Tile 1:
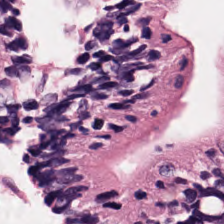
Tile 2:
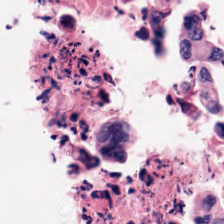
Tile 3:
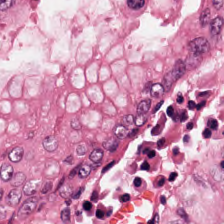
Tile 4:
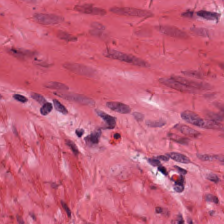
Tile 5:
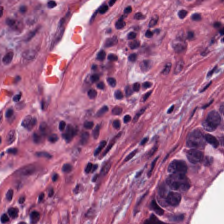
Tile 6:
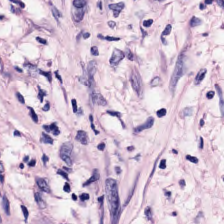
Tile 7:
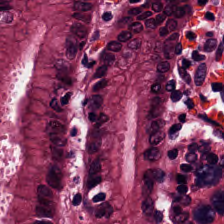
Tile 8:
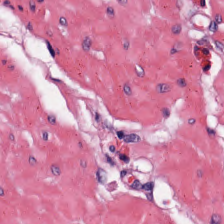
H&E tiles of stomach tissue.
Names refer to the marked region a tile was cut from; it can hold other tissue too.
Tile 1: tumor epithelium.
Tile 2: debris.
Tile 3: normal mucosa.
Tile 4: muscle.
Tile 5: stroma.
Tile 6: stroma.
Tile 7: normal mucosa.
Tile 8: muscle.